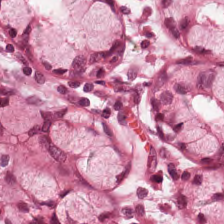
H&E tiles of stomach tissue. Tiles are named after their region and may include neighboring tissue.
Tissue class: normal gastric mucosa.
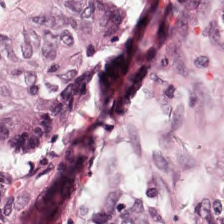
Tissue class: tumor epithelium.
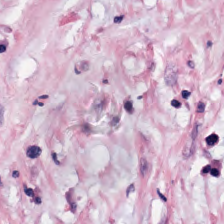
Tissue class: stroma.
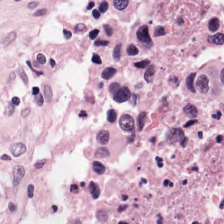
Tissue class: debris.